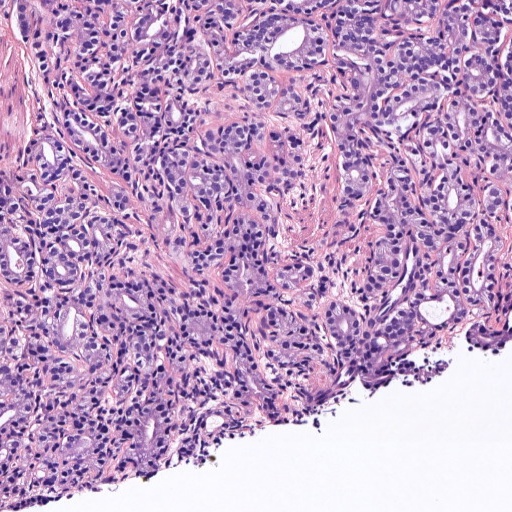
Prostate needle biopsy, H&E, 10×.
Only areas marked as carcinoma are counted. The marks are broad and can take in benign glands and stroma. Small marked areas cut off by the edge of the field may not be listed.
Adenocarcinoma of the prostate, Gleason pattern 4 in nearly all of the tissue.
Cribriform pattern: absent.